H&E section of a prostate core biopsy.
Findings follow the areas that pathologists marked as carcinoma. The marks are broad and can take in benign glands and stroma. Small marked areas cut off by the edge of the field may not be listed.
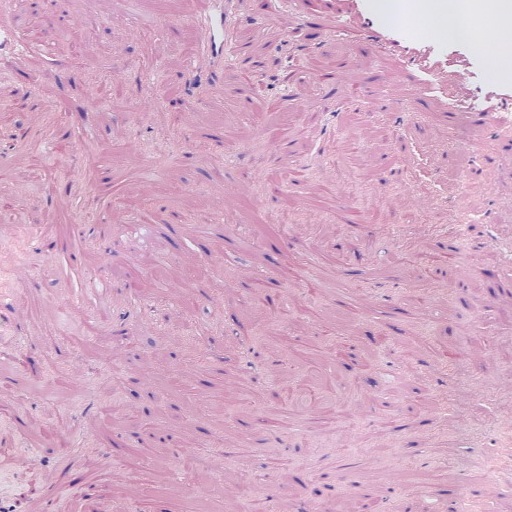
Benign prostatic tissue; no carcinoma.